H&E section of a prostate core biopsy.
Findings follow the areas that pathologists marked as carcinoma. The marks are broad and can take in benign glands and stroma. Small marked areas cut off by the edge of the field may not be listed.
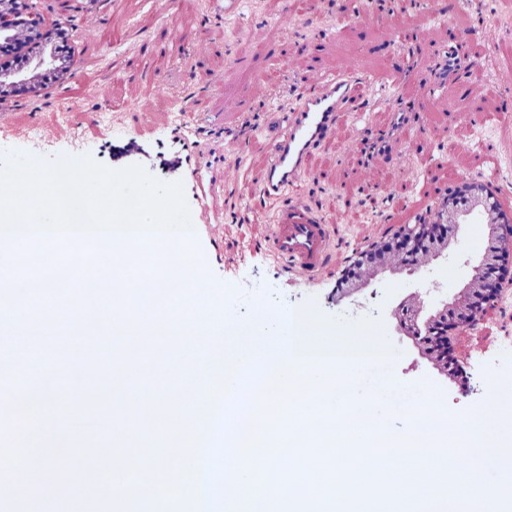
No carcinoma. Benign prostate.